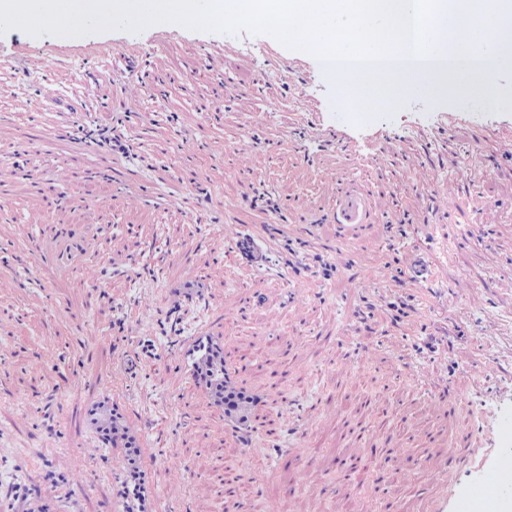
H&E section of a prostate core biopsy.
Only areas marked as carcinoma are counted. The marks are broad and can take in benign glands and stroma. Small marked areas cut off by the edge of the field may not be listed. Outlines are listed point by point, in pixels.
Adenocarcinoma, Gleason pattern 5 in about 10% and pattern 4 in about 5% of the tissue.
Pattern 5:
(47, 95) (51, 106) (54, 107) (52, 108) (60, 112) (62, 121) (53, 130) (58, 138) (84, 145) (96, 144) (104, 156) (117, 160) (124, 158) (130, 161) (135, 154) (147, 152) (151, 156) (144, 162) (147, 171) (179, 177) (185, 187) (203, 195) (216, 210) (267, 210) (272, 213) (273, 223) (263, 218) (255, 220) (255, 226) (264, 235) (264, 242) (261, 245) (255, 243) (252, 234) (245, 228) (234, 230) (229, 234) (232, 243) (239, 250) (240, 257) (248, 264) (261, 264) (272, 258) (294, 278) (302, 280) (309, 274) (315, 274) (330, 283) (331, 289) (344, 280) (355, 291) (347, 295) (346, 292) (340, 291) (333, 296) (333, 301) (338, 304) (349, 303) (351, 305) (348, 316) (350, 330) (367, 331) (379, 339) (387, 339) (389, 326) (401, 335) (419, 368) (443, 370) (453, 378) (453, 381) (468, 368) (468, 363) (460, 356) (459, 343) (468, 337) (462, 320) (453, 316) (447, 316) (441, 320) (433, 319) (431, 315) (424, 313) (417, 303) (422, 297) (414, 291) (417, 289) (441, 301) (443, 295) (440, 289) (429, 281) (431, 267) (425, 257) (419, 253) (406, 255) (401, 247) (411, 239) (408, 226) (414, 218) (414, 211) (408, 204) (403, 211) (401, 210) (404, 200) (397, 187) (389, 189) (391, 207) (389, 209) (383, 207) (380, 216) (381, 246) (390, 254) (384, 258) (381, 267) (388, 271) (384, 283) (395, 294) (395, 297) (380, 302) (371, 298) (362, 283) (364, 274) (356, 269) (356, 259) (352, 254) (334, 241) (324, 240) (318, 234) (333, 225) (335, 217) (332, 214) (311, 215) (294, 210) (287, 213) (273, 194) (269, 182) (261, 175) (256, 175) (244, 188) (237, 188) (234, 196) (227, 199) (218, 198) (213, 190) (204, 185) (197, 176) (186, 175) (179, 171) (173, 163) (153, 154) (146, 145) (157, 138) (156, 134) (162, 128) (166, 131) (178, 132) (181, 139) (188, 136) (180, 122) (178, 112) (166, 109) (153, 111) (143, 108) (140, 110) (135, 107) (127, 88) (119, 84) (114, 95) (115, 112) (111, 117) (99, 120) (83, 119) (73, 122) (68, 128) (69, 123) (81, 114) (80, 110) (79, 112) (55, 93)
Pattern 4:
(6, 475) (1, 492) (4, 511) (62, 511) (42, 493) (38, 482) (27, 472) (15, 471)
(92, 396) (77, 412) (77, 427) (99, 447) (98, 463) (105, 481) (115, 489) (120, 511) (158, 511) (149, 483) (147, 451) (132, 417) (130, 385) (123, 385) (118, 394)
(174, 354) (167, 350) (160, 340) (152, 336) (143, 335) (135, 348) (129, 352) (123, 352) (116, 357) (115, 363) (124, 374) (123, 381) (125, 382) (126, 375) (127, 382) (132, 382) (137, 377) (142, 364) (159, 366) (165, 359) (174, 359)
(180, 271) (174, 274) (169, 284) (169, 296) (187, 308) (192, 317) (193, 332) (186, 338) (186, 349) (180, 353) (177, 361) (184, 365) (183, 374) (192, 393) (206, 404) (215, 420) (233, 435) (236, 446) (244, 452) (254, 453) (260, 440) (256, 426) (258, 413) (270, 400) (270, 390) (264, 385) (237, 378) (232, 373) (221, 337) (213, 329) (200, 328) (207, 309) (211, 280) (198, 270)